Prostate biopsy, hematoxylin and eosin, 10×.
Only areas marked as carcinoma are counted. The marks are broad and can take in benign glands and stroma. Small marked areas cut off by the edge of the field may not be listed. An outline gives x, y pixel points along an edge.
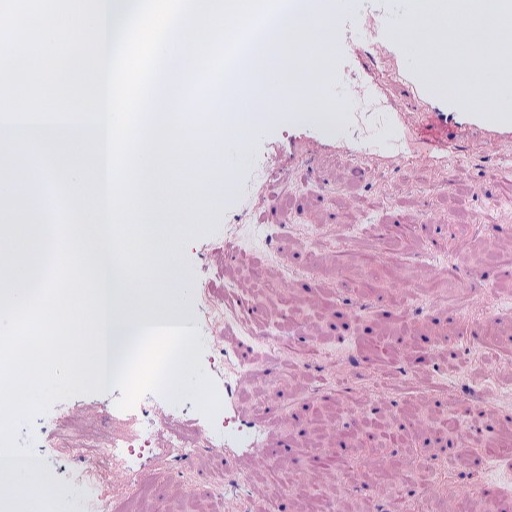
Benign prostatic tissue; no carcinoma.